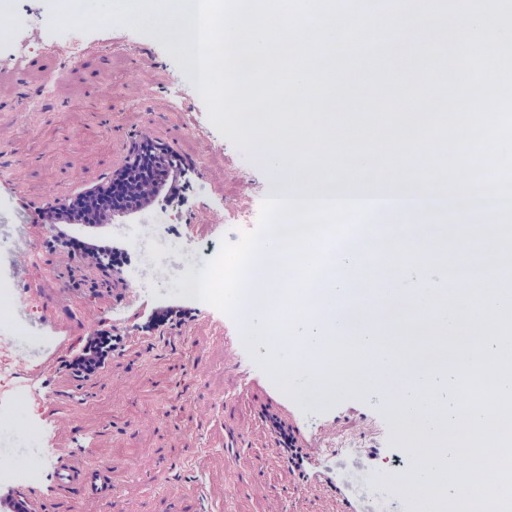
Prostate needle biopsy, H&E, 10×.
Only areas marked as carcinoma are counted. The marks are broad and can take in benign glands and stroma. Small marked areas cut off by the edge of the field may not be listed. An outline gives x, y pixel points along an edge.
No carcinoma. Benign prostate.